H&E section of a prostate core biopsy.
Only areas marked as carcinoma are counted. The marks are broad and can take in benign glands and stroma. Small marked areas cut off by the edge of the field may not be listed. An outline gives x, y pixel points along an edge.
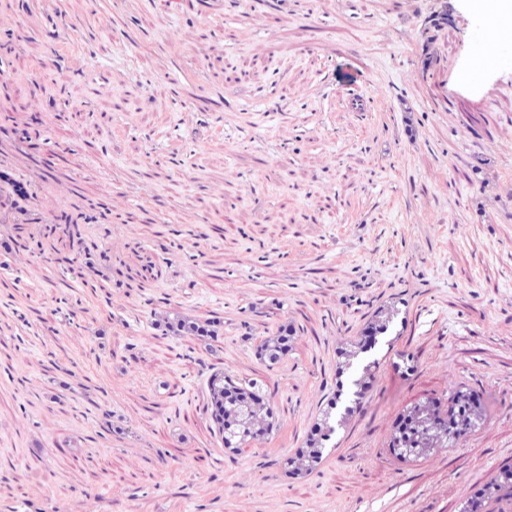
Prostatic adenocarcinoma, Gleason pattern 5 in about 10% and pattern 4 in under 5% of the tissue.
Pattern 5:
0,113 0,292 55,324 118,343 150,369 216,372 219,363 277,375 300,363 306,336 292,316 176,313 126,282 73,204 38,175 36,158
Pattern 4:
211,373 202,390 202,419 215,453 243,451 245,455 251,448 272,442 281,431 286,410 279,383 258,373 225,372 240,370